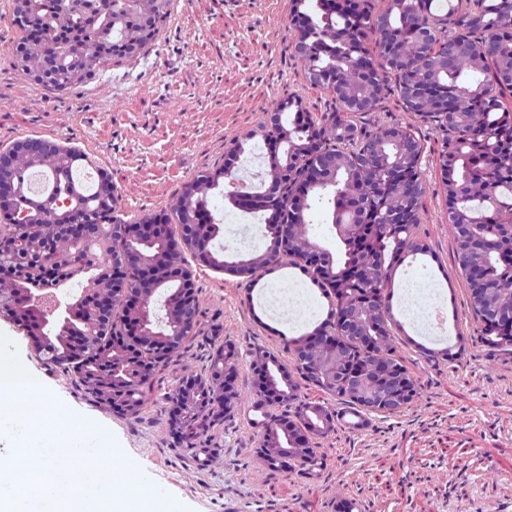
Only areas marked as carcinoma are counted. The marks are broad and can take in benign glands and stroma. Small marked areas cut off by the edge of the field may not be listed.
H&E section of a prostate core biopsy.
Diagnosis: prostatic adenocarcinoma
Gleason pattern 4: about 50% of the tissue
Gleason pattern 3: about 5% of the tissue
Cribriform glands are present.